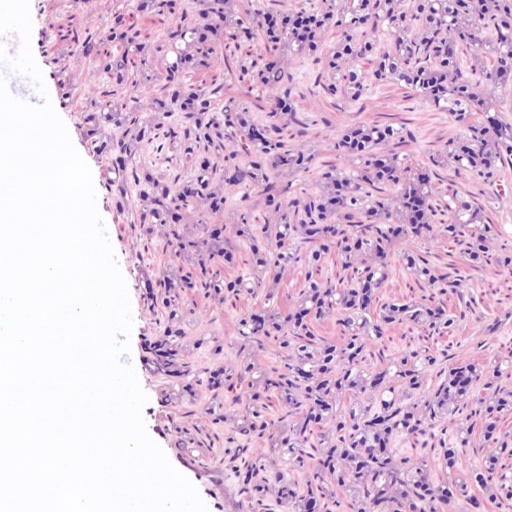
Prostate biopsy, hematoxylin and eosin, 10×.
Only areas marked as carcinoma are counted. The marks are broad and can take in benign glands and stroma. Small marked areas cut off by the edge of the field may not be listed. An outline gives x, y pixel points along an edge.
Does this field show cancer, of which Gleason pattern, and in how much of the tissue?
Yes: adenocarcinoma of the prostate, Gleason pattern 5.
Pattern 5 in nearly all of the tissue.
Pattern 5:
103,0 79,61 134,346 211,511 511,511 511,0